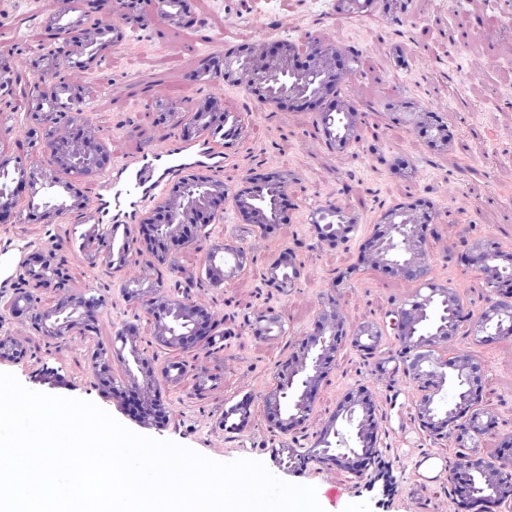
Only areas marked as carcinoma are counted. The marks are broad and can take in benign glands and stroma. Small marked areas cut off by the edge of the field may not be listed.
Prostate biopsy, hematoxylin and eosin, 10×.
Adenocarcinoma of the prostate, Gleason pattern 3 in nearly all of the tissue.